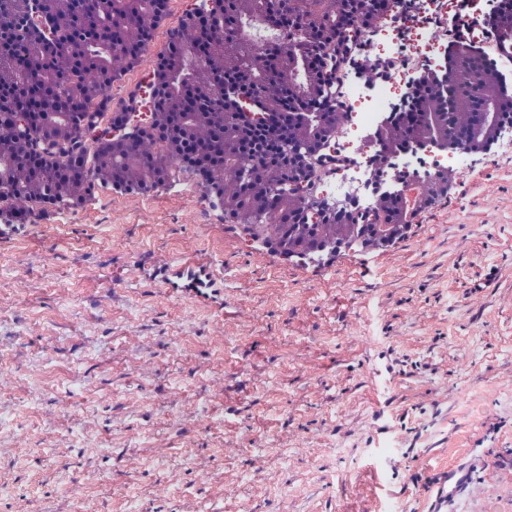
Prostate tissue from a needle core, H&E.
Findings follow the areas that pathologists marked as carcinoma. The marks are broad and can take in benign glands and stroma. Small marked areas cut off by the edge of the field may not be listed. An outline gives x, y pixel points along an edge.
Adenocarcinoma of the prostate, Gleason pattern 4 in about 35% of the tissue.
Cribriform glands are present.
Pattern 4:
0,0 0,223 60,217 97,189 149,196 199,181 238,241 319,270 400,242 469,190 511,139 511,79 456,46 444,76 427,70 404,118 376,133 375,151 477,158 434,179 382,174 384,188 340,208 312,188 308,168 342,115 321,90 345,47 399,0 194,0 141,85 86,140 169,0